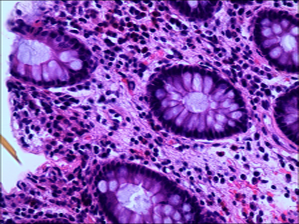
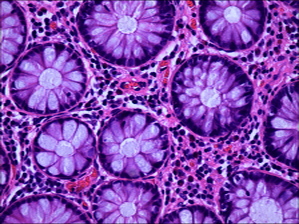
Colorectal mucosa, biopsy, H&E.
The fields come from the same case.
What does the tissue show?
Bland colorectal crypts without dysplasia.